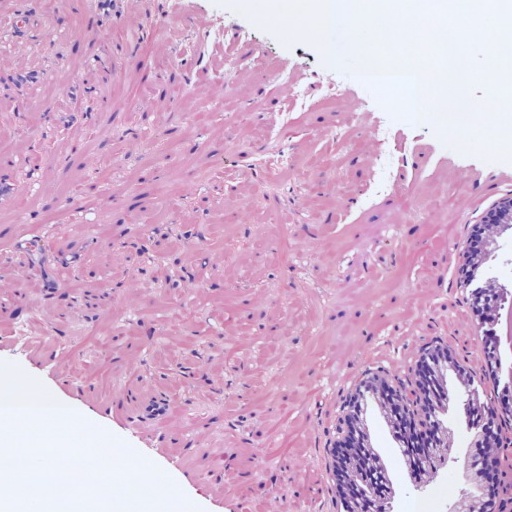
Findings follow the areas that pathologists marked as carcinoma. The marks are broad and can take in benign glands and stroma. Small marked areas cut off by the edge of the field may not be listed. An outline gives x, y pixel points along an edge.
Prostate biopsy, hematoxylin and eosin, 10×.
Benign prostatic tissue; no carcinoma.